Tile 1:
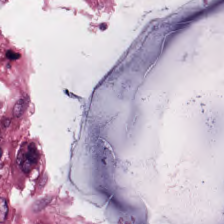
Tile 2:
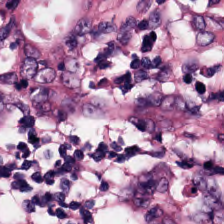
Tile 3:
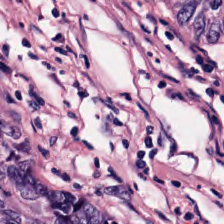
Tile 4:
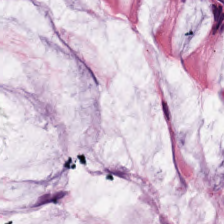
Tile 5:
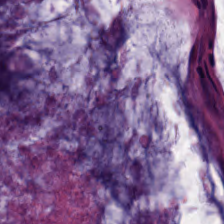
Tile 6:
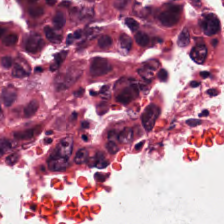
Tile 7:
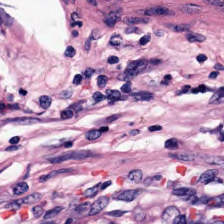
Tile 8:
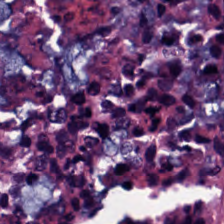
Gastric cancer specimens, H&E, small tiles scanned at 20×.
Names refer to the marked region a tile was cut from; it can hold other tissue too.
Tile 1: mucin.
Tile 2: tumor epithelium.
Tile 3: stroma.
Tile 4: mucin.
Tile 5: mucin.
Tile 6: tumor epithelium.
Tile 7: stroma.
Tile 8: debris.